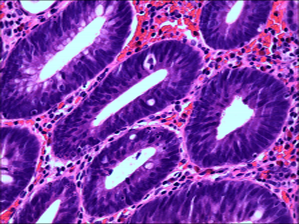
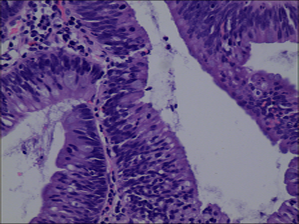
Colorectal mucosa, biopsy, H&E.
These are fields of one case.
Impression: high-grade intraepithelial neoplasia.